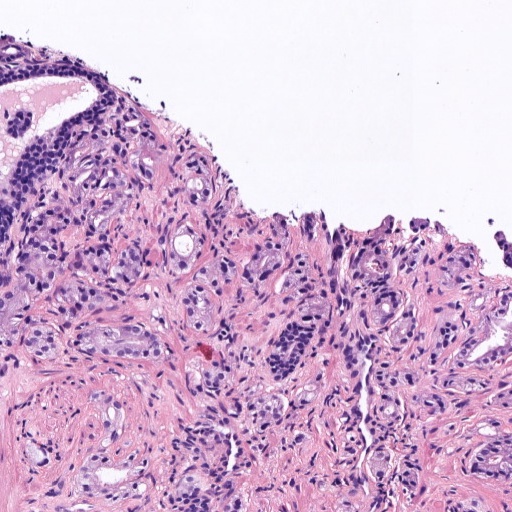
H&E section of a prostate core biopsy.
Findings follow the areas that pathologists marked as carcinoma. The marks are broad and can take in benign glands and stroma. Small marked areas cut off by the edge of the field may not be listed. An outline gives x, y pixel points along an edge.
Diagnosis: adenocarcinoma
Gleason pattern 4: about 10% of the tissue
Gleason pattern 3: under 5% of the tissue
Pattern 4:
135,107 119,110 108,133 91,138 91,154 82,154 69,163 67,171 73,186 65,197 33,214 18,273 11,286 0,293 0,352 16,349 26,316 45,296 59,318 78,321 121,302 144,277 146,260 141,247 133,243 115,247 100,237 109,220 145,190 154,176 155,160 145,148 154,147 157,137 149,119
Pattern 3:
151,463 146,459 141,460 140,463 138,462 139,458 137,457 140,456 138,450 130,450 120,460 109,459 95,453 83,457 76,464 72,484 75,490 91,497 91,499 106,497 109,502 115,503 117,506 117,503 130,500 139,492 138,482 149,472
178,222 169,232 165,252 165,266 173,275 185,275 196,265 200,254 203,252 204,239 197,233 193,226 186,222